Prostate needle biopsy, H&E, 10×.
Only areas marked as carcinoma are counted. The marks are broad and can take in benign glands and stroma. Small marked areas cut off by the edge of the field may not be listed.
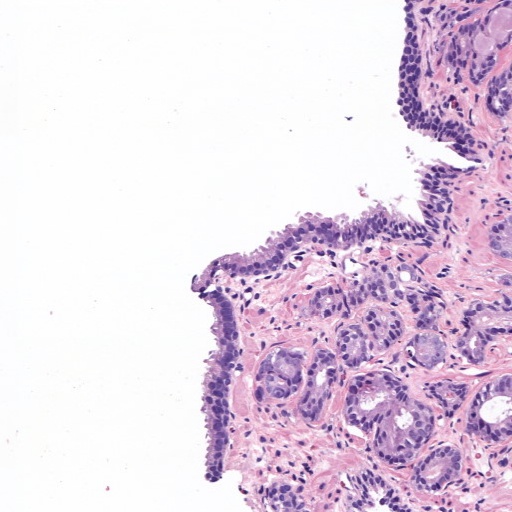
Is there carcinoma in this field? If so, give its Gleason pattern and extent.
Yes: adenocarcinoma, Gleason patterns 4 and 3.
Pattern 4 in about 20% and pattern 3 in about 10% of the tissue.